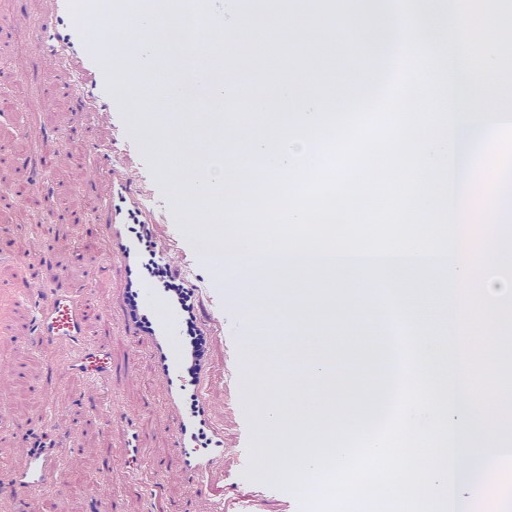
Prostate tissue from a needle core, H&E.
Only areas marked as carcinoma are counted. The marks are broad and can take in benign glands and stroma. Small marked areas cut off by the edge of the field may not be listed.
Benign prostatic tissue; no carcinoma.